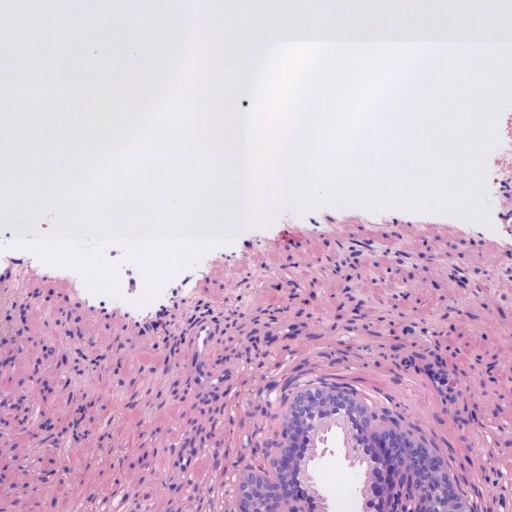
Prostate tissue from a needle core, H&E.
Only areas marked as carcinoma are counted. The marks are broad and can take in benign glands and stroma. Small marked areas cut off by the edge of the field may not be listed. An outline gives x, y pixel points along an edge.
No carcinoma. Benign prostate.